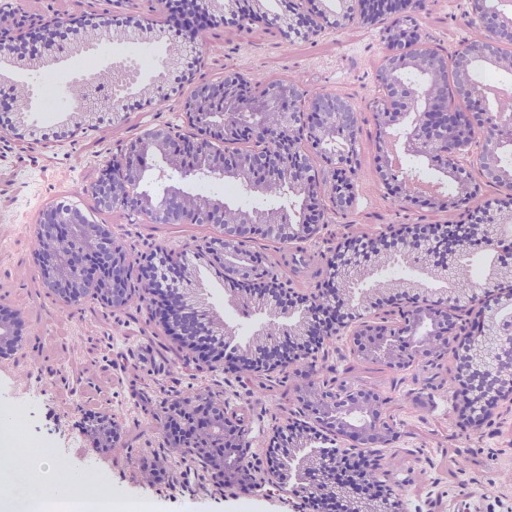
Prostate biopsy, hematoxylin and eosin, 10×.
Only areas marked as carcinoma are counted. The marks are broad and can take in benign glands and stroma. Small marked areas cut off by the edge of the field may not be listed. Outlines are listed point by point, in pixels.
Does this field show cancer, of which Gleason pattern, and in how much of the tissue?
Yes: adenocarcinoma, Gleason pattern 3.
Pattern 3 in nearly all of the tissue.
Pattern 3:
0,0 0,379 65,453 172,505 511,511 511,86 474,76 511,77 511,0